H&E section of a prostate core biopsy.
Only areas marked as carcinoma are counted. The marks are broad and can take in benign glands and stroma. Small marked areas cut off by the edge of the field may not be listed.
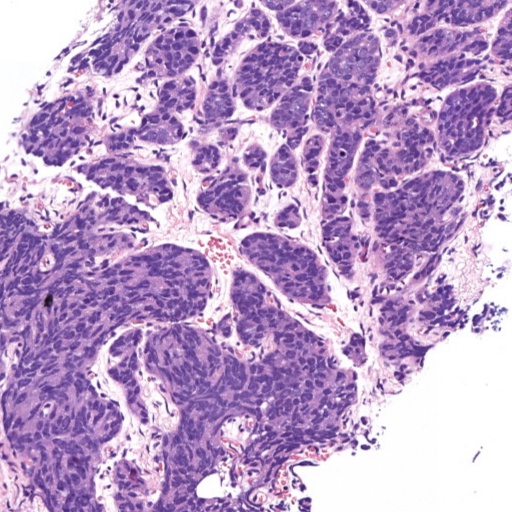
Adenocarcinoma, Gleason pattern 5 in about 85% of the tissue.